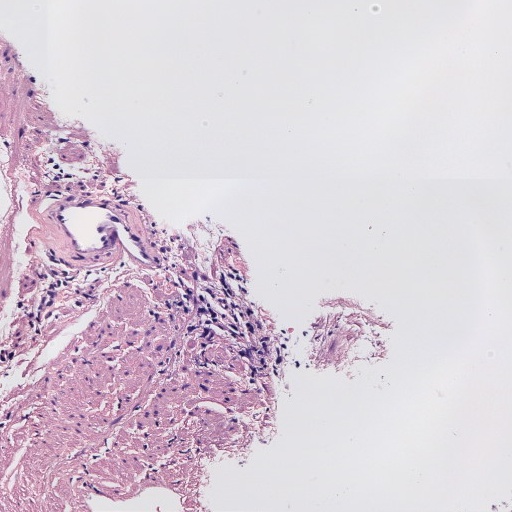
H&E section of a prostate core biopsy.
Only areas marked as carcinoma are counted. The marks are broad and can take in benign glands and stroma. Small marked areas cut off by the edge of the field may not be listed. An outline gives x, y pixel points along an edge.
No carcinoma. Benign prostate.